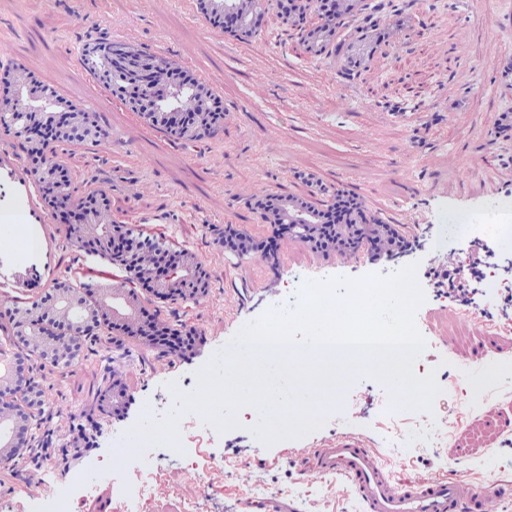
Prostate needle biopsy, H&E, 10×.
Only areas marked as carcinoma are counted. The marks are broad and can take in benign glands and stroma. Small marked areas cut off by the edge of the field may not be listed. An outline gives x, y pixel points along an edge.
Prostatic adenocarcinoma, Gleason pattern 4 in about 55% of the tissue.
Pattern 4:
105,20 76,27 71,57 82,76 72,94 0,48 0,203 9,186 20,186 42,238 42,259 6,268 0,255 0,426 7,427 0,507 23,491 27,467 84,451 110,431 136,382 198,349 223,266 256,261 261,286 275,286 301,263 359,263 417,250 395,213 337,172 297,157 274,181 223,186 180,237 127,216 152,194 152,177 130,148 137,136 217,137 239,107 192,61 122,38
191,0 191,11 219,47 280,48 283,63 291,70 313,69 354,90 369,109 397,127 400,142 413,153 439,158 462,151 462,144 436,132 479,95 485,69 480,57 462,68 458,87 419,125 403,125 412,116 410,106 382,97 371,86 385,47 407,53 424,37 426,20 421,10 431,0
505,57 497,72 502,100 487,121 488,132 478,143 465,145 465,151 473,152 479,158 488,176 511,184 511,57